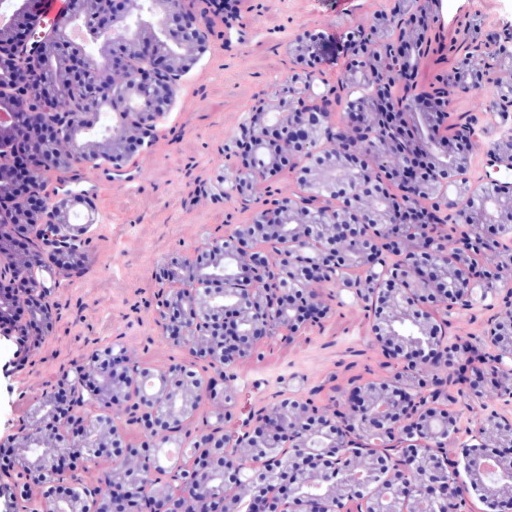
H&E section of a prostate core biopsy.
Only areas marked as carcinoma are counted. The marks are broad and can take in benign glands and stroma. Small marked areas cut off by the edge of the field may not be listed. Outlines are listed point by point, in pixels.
Diagnosis: adenocarcinoma
Gleason pattern 4: about 85% of the tissue
Cribriform pattern: absent.
Pattern 4:
195,0 0,0 0,332 28,364 99,215 83,192 45,198 69,169 129,169 209,52
481,21 438,63 432,3 396,0 215,144 201,191 243,220 141,283 151,358 97,345 17,420 8,511 511,511 511,71